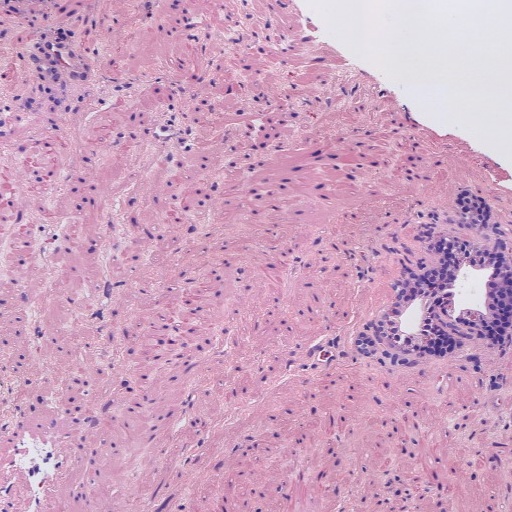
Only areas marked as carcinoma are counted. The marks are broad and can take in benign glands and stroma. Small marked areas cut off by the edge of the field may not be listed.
Prostate biopsy, hematoxylin and eosin, 10×.
Benign prostatic tissue; no carcinoma.